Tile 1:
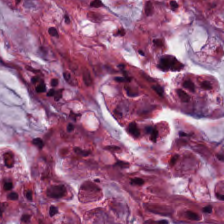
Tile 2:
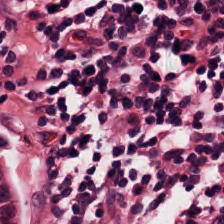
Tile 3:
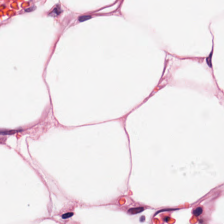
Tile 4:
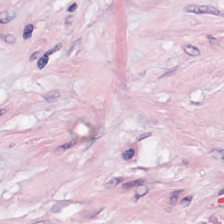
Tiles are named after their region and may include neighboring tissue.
Stomach tissue of gastric cancer patients, hematoxylin and eosin.
Tile 1: tumor epithelium.
Tile 2: lymphocyte aggregate.
Tile 3: adipose tissue.
Tile 4: stroma.